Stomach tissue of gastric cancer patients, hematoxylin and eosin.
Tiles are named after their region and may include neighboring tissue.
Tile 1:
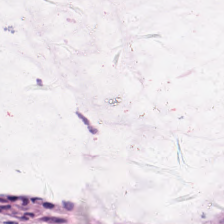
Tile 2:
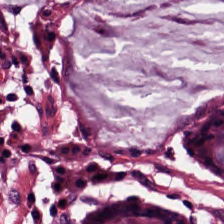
Tile 1: mucin.
Tile 2: mucin.